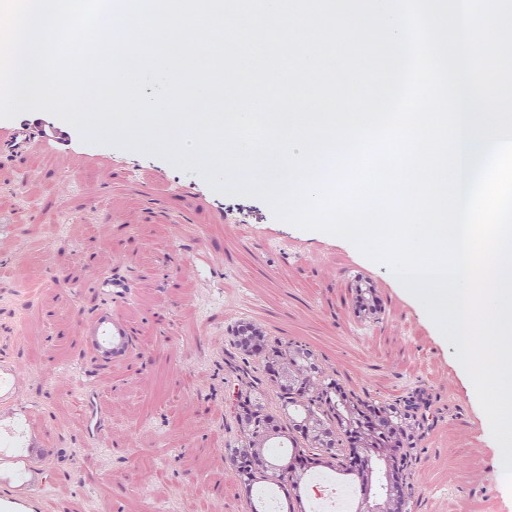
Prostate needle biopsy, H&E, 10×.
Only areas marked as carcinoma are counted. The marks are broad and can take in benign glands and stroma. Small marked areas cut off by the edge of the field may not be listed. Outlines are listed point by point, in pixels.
Adenocarcinoma of the prostate, Gleason pattern 4 in about 25% of the tissue.
No cribriform glands.
Pattern 4:
(0, 358) (0, 376) (7, 377) (7, 388) (0, 389) (0, 436) (23, 439) (22, 452) (6, 452) (0, 448) (0, 486) (17, 491) (37, 490) (37, 472) (53, 458) (52, 446) (48, 439) (36, 435) (29, 426) (28, 405) (33, 395) (28, 394) (16, 409) (9, 406) (18, 384) (18, 375)
(125, 275) (110, 272) (100, 277) (96, 286) (100, 311) (91, 319) (77, 346) (59, 366) (59, 371) (67, 369) (84, 355) (95, 355) (105, 361) (118, 361) (129, 351) (128, 331) (112, 316) (114, 303) (131, 294) (131, 283)
(228, 315) (222, 326) (226, 348) (245, 362) (258, 364) (267, 376) (240, 398) (236, 408) (240, 427) (226, 446) (226, 462) (246, 482) (253, 511) (261, 511) (257, 486) (274, 487) (281, 494) (284, 511) (309, 511) (310, 501) (329, 500) (333, 495) (311, 480) (312, 471) (354, 478) (352, 511) (411, 511) (415, 475) (431, 446) (424, 444) (440, 425) (431, 408) (442, 400) (443, 391) (424, 380) (394, 401) (369, 389) (363, 378) (358, 386) (344, 380) (324, 353) (280, 332) (252, 310)
(353, 268) (344, 276) (345, 296) (348, 309) (353, 318) (353, 324) (364, 323) (361, 326) (360, 331) (367, 329) (369, 319) (382, 321) (385, 318) (388, 306) (387, 301) (377, 289) (377, 280) (367, 273)